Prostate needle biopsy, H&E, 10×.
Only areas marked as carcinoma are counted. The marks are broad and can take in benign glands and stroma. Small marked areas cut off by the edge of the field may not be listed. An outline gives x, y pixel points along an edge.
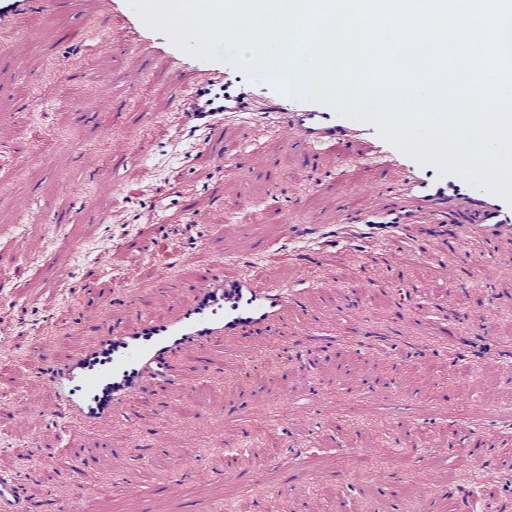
No carcinoma. Benign prostate.